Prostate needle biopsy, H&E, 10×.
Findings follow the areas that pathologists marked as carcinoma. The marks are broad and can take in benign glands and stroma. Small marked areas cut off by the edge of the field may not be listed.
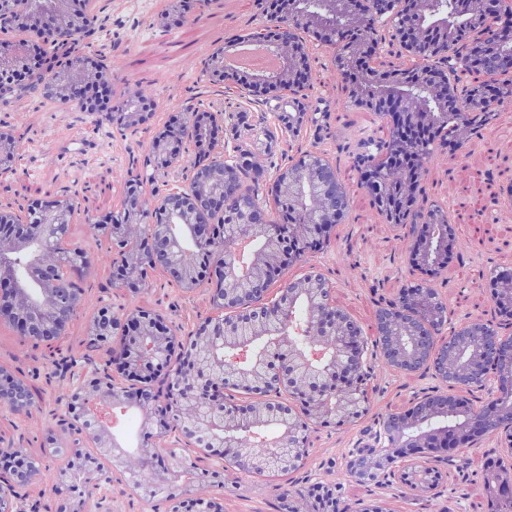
Adenocarcinoma of the prostate, Gleason pattern 3 in nearly all of the tissue.